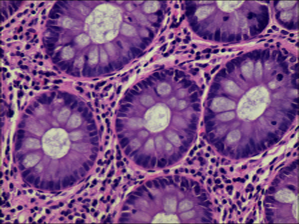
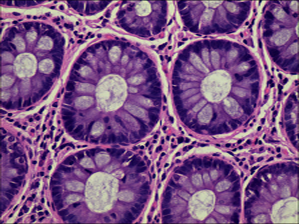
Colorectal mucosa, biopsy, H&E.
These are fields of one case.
Findings: bland colorectal crypts without dysplasia.